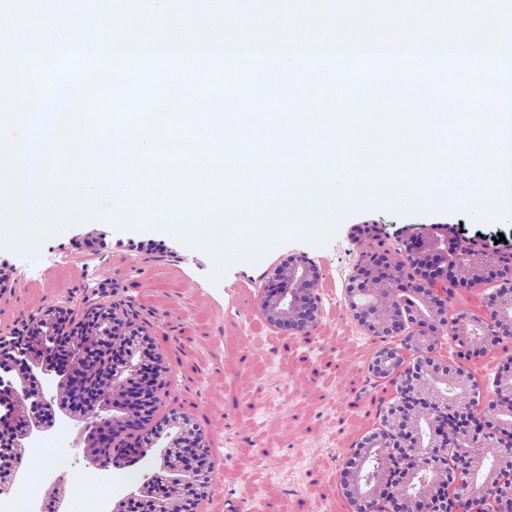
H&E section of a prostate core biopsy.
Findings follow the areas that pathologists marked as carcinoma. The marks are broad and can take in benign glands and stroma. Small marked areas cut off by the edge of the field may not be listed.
Diagnosis: adenocarcinoma
Gleason pattern 3: about 45% of the tissue